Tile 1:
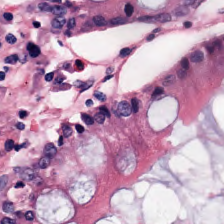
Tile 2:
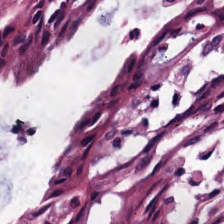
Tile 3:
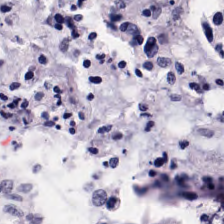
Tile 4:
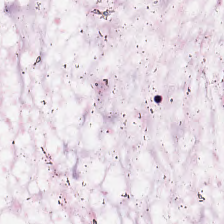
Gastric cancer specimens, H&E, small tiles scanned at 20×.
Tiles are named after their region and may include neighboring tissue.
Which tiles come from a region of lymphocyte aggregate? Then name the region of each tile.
None of them.
Tile 1: normal mucosa.
Tile 2: stroma.
Tile 3: debris.
Tile 4: mucus.